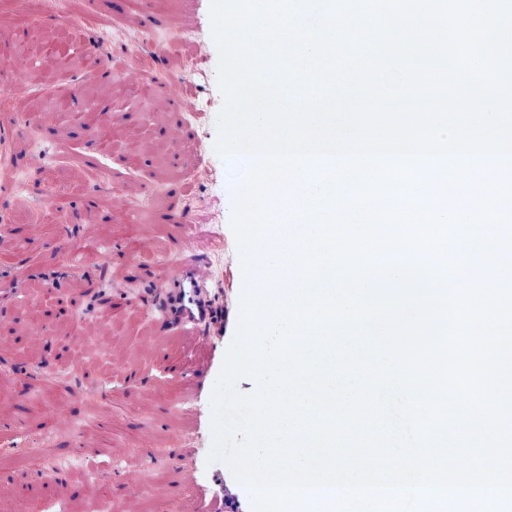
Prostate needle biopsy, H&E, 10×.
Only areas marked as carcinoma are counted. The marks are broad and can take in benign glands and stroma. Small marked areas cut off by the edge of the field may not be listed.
No carcinoma. Benign prostate.